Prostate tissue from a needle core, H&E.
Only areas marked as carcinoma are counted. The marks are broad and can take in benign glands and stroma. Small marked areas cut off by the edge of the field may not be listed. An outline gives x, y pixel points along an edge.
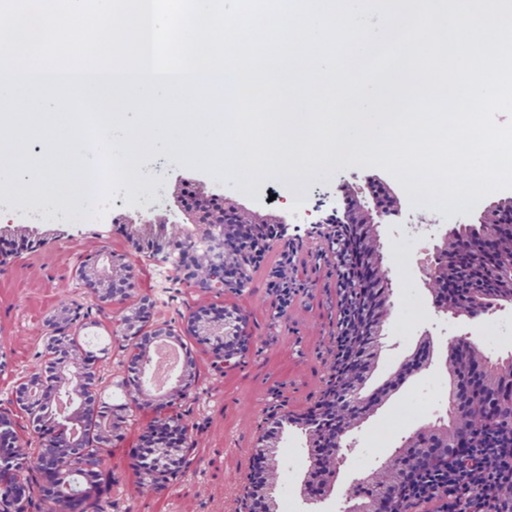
Adenocarcinoma of the prostate, Gleason pattern 3 in about 30% of the tissue.
Pattern 3:
245,308 194,306 185,291 152,295 147,274 117,251 75,259 90,301 54,299 37,321 39,367 0,405 0,511 132,511 115,454 142,503 169,497 218,421 212,413 181,424 168,408 197,387 202,364 226,375 243,367 253,348